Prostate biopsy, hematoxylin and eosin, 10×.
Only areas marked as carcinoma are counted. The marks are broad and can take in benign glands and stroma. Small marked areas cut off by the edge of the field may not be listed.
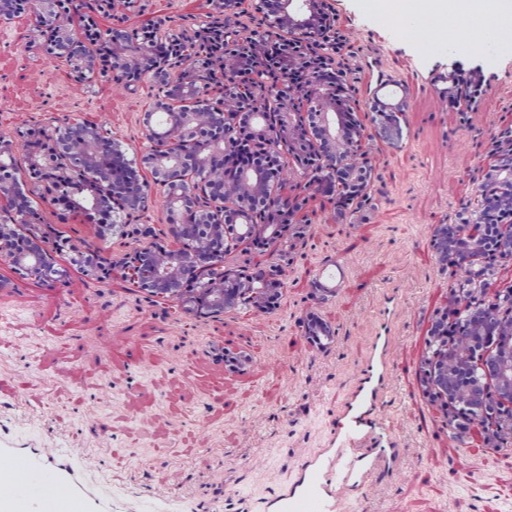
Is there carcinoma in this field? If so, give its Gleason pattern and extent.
Yes: prostatic adenocarcinoma, Gleason pattern 4.
Pattern 4 in about 60% of the tissue.
No cribriform glands.